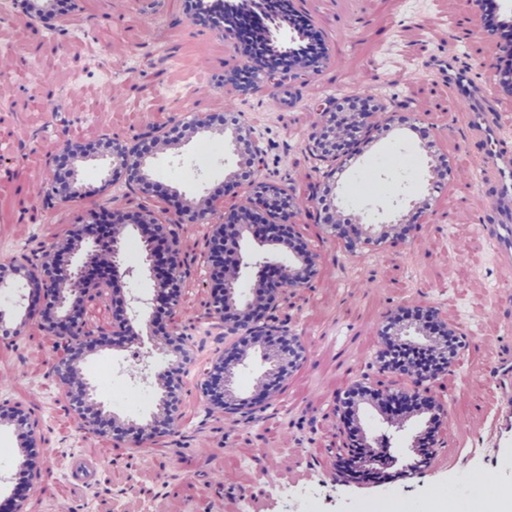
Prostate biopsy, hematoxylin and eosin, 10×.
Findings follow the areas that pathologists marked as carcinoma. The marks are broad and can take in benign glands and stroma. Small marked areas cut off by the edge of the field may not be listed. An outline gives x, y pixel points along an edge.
Benign prostatic tissue; no carcinoma.